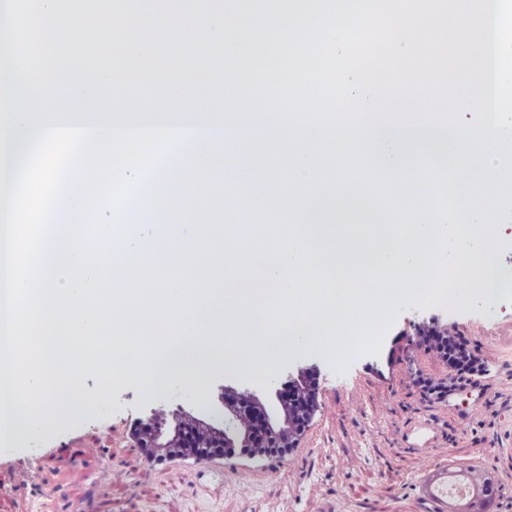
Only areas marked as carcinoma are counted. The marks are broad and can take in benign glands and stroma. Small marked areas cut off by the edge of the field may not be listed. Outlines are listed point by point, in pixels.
Prostate tissue from a needle core, H&E.
Adenocarcinoma, Gleason pattern 3 in about 5% of the tissue.
Pattern 3:
(414, 480) (414, 496) (421, 506) (443, 511) (511, 511) (503, 503) (497, 477) (479, 455) (452, 451) (439, 457)